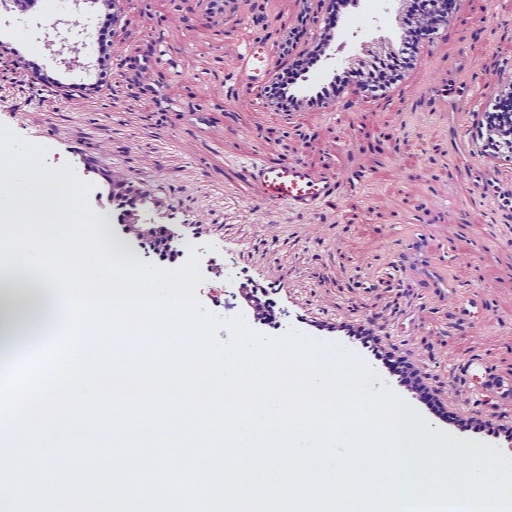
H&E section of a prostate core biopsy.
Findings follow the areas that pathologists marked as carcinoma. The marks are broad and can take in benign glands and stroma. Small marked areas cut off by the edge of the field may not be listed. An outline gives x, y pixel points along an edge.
Benign prostatic tissue; no carcinoma.